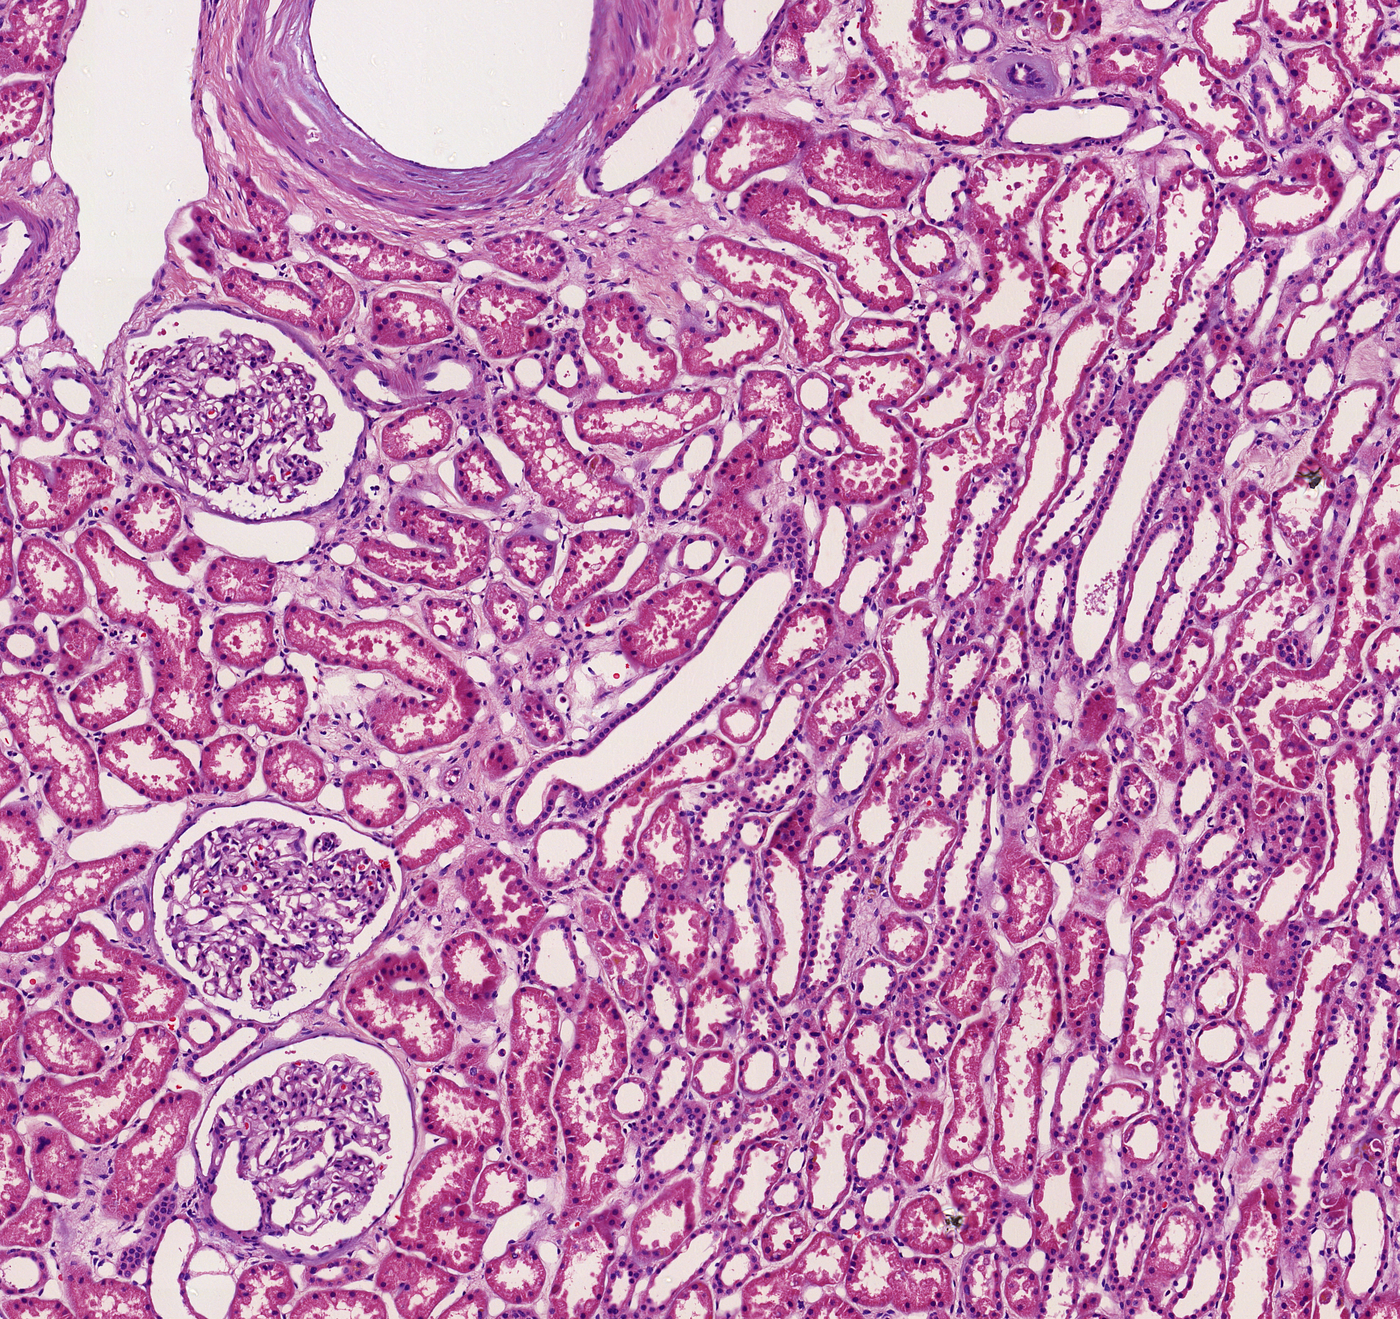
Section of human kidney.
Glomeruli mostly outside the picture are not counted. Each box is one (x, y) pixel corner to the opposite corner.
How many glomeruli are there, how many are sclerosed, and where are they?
3 glomeruli, none sclerosed.
Normal:
- (120, 294) to (359, 530)
- (139, 803) to (408, 1028)
- (187, 1023) to (422, 1267)